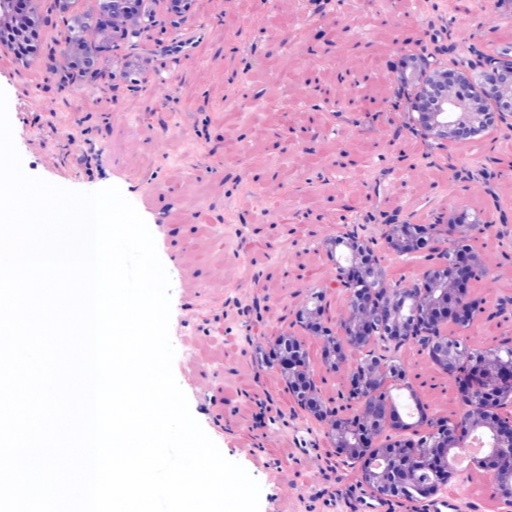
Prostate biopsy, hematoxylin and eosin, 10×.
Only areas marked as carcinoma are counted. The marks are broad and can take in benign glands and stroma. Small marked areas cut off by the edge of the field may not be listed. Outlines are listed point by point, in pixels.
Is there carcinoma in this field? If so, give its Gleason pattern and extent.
Yes: adenocarcinoma, Gleason pattern 4.
Pattern 4 in about 50% of the tissue.
No cribriform glands.
Pattern 4:
(0, 64) (55, 122) (76, 126) (174, 42) (251, 0) (0, 0)
(428, 0) (436, 34) (400, 75) (418, 160) (395, 197) (328, 229) (310, 279) (263, 319) (256, 370) (339, 438) (367, 491) (511, 511) (511, 0)